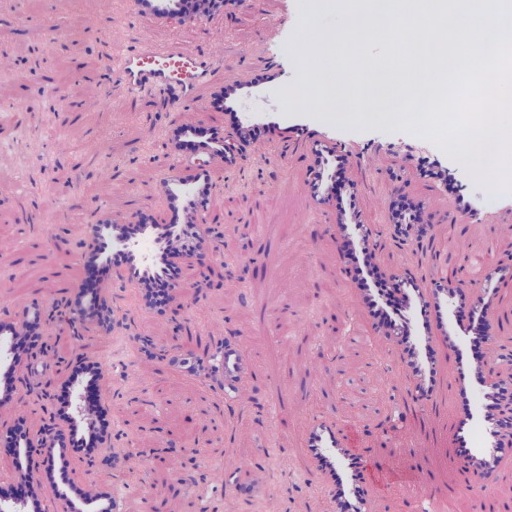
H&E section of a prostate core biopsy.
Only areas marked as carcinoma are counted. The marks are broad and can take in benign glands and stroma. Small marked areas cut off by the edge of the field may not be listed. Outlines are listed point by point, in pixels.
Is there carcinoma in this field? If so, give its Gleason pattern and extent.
No carcinoma. Benign prostate.